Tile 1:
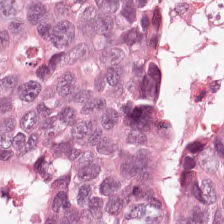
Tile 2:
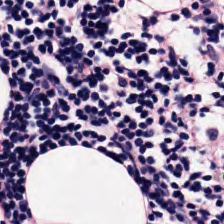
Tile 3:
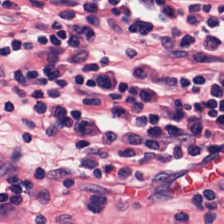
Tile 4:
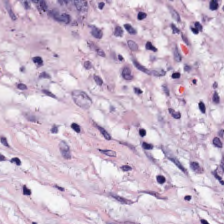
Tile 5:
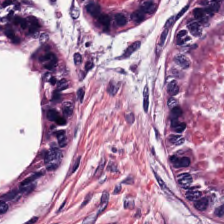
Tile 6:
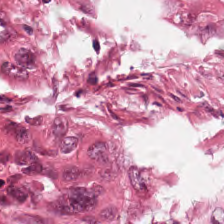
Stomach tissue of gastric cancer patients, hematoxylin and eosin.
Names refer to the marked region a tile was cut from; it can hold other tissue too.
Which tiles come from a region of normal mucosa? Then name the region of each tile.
None of them.
Tile 1: tumor epithelium.
Tile 2: lymphocyte aggregate.
Tile 3: lymphocyte aggregate.
Tile 4: stroma.
Tile 5: tumor epithelium.
Tile 6: tumor epithelium.